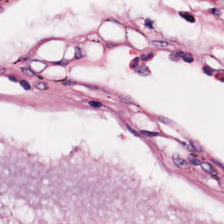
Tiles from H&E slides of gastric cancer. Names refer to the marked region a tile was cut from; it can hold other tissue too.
Tissue type: mucus.
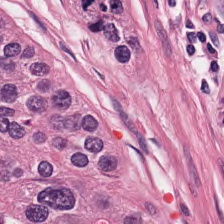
Tissue type: tumor epithelium.
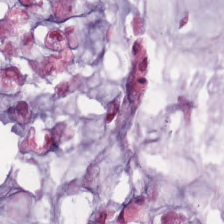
Tissue type: mucus.
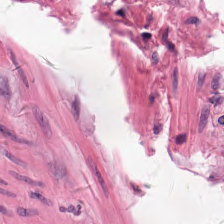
Tissue type: muscle.